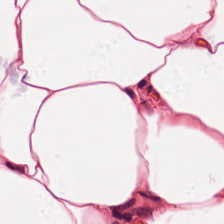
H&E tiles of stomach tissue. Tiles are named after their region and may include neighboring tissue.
Tissue type: adipose tissue.
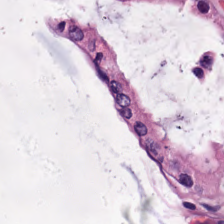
Tissue type: mucus.
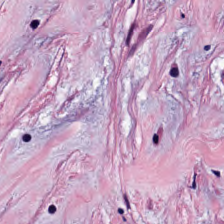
Tissue type: stroma.
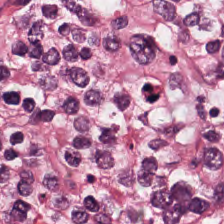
Tissue type: tumor epithelium.